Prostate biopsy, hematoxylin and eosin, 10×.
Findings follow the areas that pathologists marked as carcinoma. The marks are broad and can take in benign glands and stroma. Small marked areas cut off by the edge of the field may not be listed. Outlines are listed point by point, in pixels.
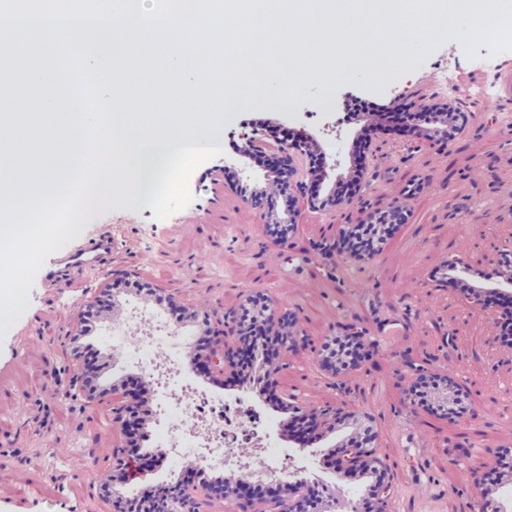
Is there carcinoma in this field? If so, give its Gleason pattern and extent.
No carcinoma. Benign prostate.